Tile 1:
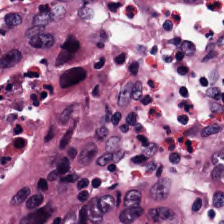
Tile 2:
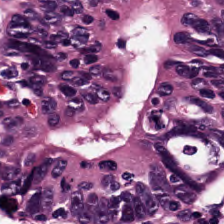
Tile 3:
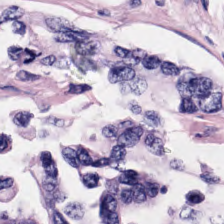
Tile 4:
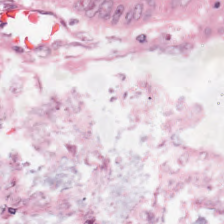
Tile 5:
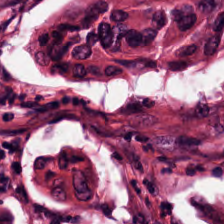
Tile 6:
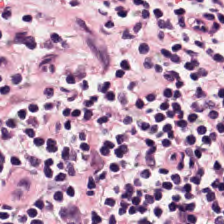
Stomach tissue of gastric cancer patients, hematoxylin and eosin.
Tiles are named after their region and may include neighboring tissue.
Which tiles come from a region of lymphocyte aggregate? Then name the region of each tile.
Tile 6.
Tile 1: tumor epithelium.
Tile 2: tumor epithelium.
Tile 3: tumor epithelium.
Tile 4: mucus.
Tile 5: tumor epithelium.
Tile 6: lymphocyte aggregate.